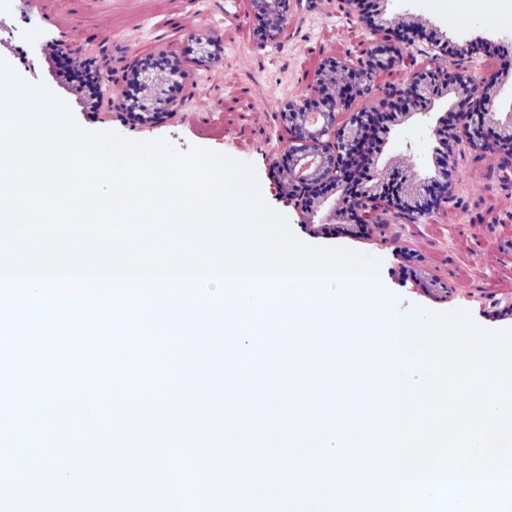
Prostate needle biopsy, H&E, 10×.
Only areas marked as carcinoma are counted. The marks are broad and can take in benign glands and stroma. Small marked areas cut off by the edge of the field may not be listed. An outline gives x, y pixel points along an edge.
Adenocarcinoma, Gleason pattern 4 in under 5% of the tissue.
Pattern 4:
220,0 226,11 235,13 230,4 242,8 249,34 236,15 236,19 260,52 266,51 272,64 279,67 294,56 295,31 302,11 302,0